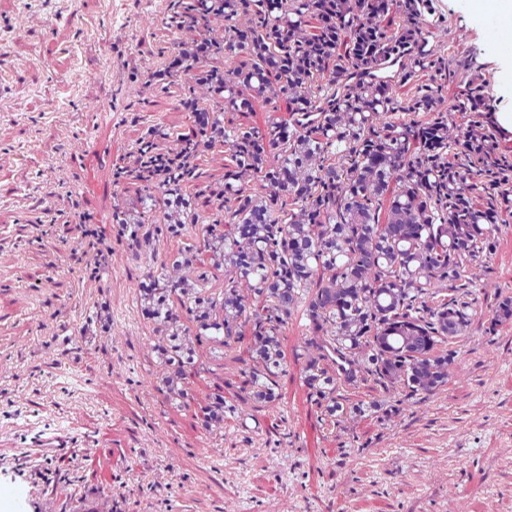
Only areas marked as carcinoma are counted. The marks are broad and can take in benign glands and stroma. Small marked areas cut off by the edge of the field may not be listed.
H&E section of a prostate core biopsy.
Adenocarcinoma of the prostate, Gleason pattern 4 in about 45% and pattern 5 in under 5% of the tissue.
No cribriform glands.